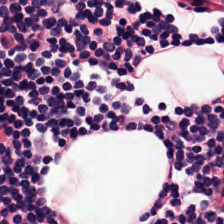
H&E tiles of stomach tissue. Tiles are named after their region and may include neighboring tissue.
Tissue class: lymphocyte aggregate.
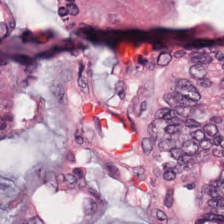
Tissue class: tumor epithelium.
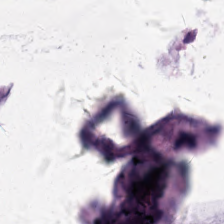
Tissue class: mucin.
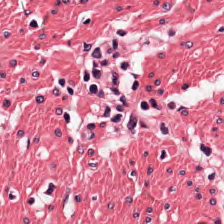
Tissue class: debris.